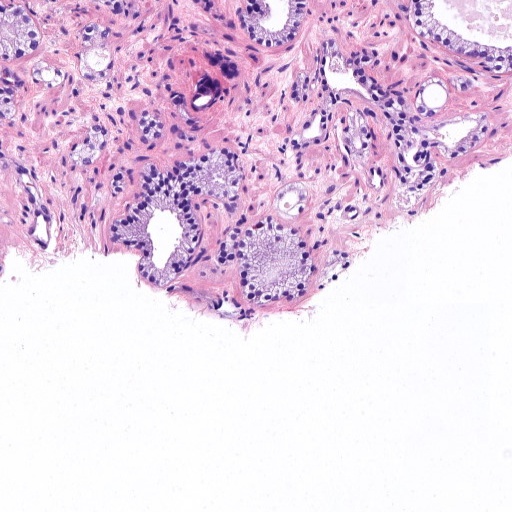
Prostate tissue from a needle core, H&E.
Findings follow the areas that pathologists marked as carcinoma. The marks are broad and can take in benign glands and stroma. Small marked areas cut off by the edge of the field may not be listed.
Diagnosis: adenocarcinoma of the prostate
Gleason pattern 3: about 10% of the tissue